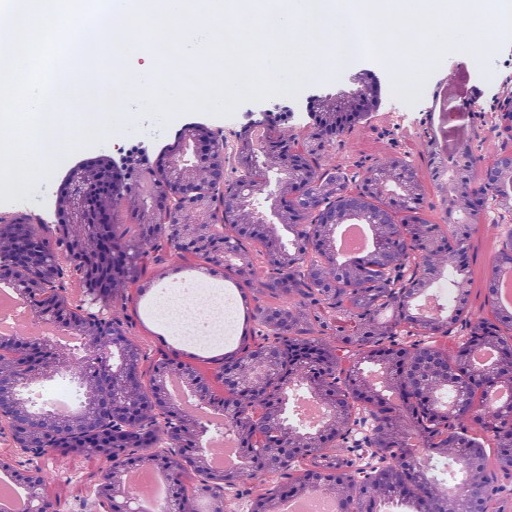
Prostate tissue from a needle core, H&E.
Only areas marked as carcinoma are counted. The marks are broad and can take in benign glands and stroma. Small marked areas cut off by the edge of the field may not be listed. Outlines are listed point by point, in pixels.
Diagnosis: adenocarcinoma of the prostate
Gleason pattern 3: nearly all of the tissue
Pattern 3:
511,78 113,166 60,225 0,230 0,511 511,511